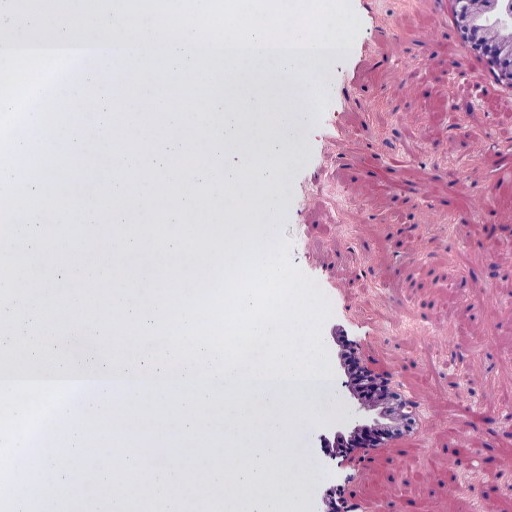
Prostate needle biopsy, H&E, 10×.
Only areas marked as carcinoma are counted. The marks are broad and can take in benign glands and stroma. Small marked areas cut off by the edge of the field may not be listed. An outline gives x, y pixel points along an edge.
Benign prostatic tissue; no carcinoma.